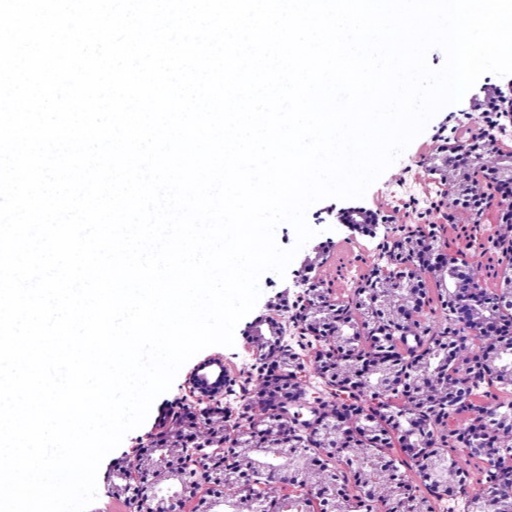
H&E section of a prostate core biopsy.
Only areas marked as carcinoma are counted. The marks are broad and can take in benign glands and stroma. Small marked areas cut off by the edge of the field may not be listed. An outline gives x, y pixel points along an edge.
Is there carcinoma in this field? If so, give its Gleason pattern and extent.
Yes: prostatic adenocarcinoma, Gleason pattern 4.
Pattern 4 in nearly all of the tissue.
Pattern 4:
(511, 95) (300, 262) (90, 511) (511, 511)